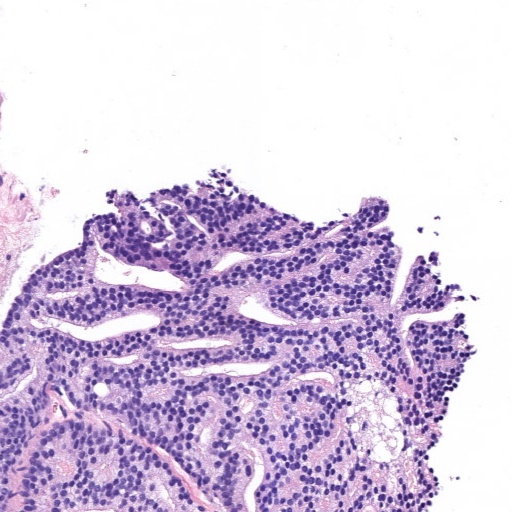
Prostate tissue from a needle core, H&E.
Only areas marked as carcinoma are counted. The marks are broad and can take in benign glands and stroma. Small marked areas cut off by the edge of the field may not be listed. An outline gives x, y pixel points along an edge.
Adenocarcinoma of the prostate, Gleason pattern 4 in about 90% of the tissue.
Cribriform glands are present.
Pattern 4:
(8, 308) (0, 511) (421, 511) (432, 398) (377, 229) (228, 183) (118, 194)